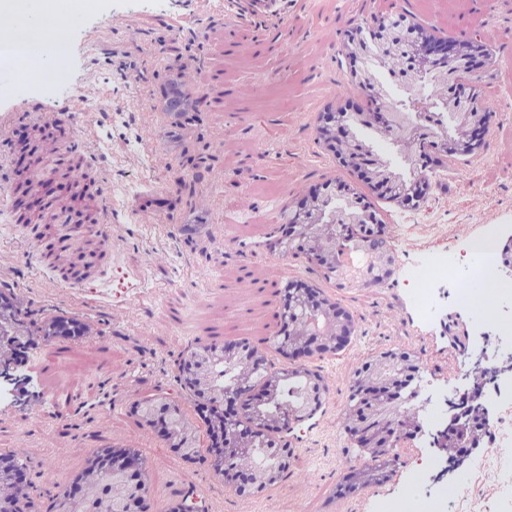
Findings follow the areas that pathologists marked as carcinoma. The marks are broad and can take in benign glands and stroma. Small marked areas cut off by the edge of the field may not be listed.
Prostate biopsy, hematoxylin and eosin, 10×.
Diagnosis: prostatic adenocarcinoma
Gleason pattern 3: about 45% of the tissue